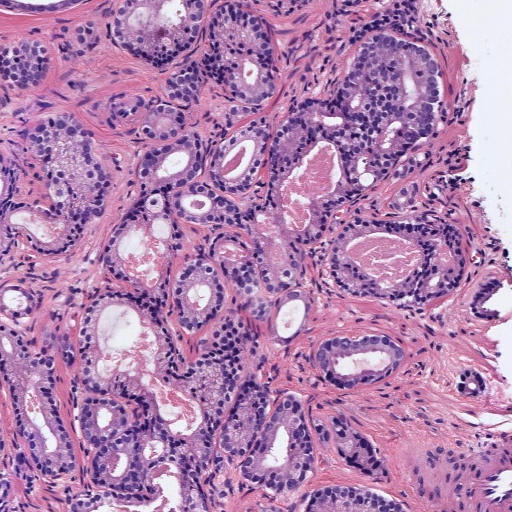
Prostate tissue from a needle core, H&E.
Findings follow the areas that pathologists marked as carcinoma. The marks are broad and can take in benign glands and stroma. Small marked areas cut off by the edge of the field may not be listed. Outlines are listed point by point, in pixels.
Adenocarcinoma, Gleason pattern 4 in about 35% and pattern 3 in about 5% of the tissue.
Pattern 4:
86,290 71,339 72,452 55,511 223,511 209,469 245,365 242,317 226,313 185,346 141,290 115,282
440,35 400,22 361,33 280,118 256,185 232,193 183,179 165,205 192,224 247,231 261,301 298,292 310,257 324,299 343,314 396,321 450,305 475,264 466,226 439,211 365,210 414,169 451,112 456,68
Pattern 3:
75,97 49,93 0,120 0,251 8,256 75,245 117,203 118,151